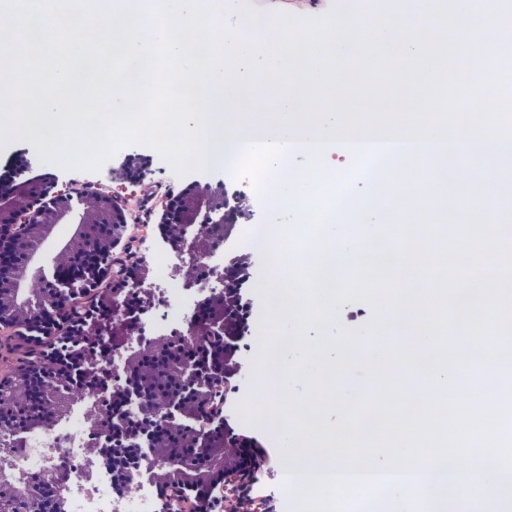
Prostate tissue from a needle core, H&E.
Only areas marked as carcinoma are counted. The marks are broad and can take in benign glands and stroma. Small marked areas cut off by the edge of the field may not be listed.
Adenocarcinoma of the prostate, Gleason pattern 4 in about 35% of the tissue.
There is a cribriform component.